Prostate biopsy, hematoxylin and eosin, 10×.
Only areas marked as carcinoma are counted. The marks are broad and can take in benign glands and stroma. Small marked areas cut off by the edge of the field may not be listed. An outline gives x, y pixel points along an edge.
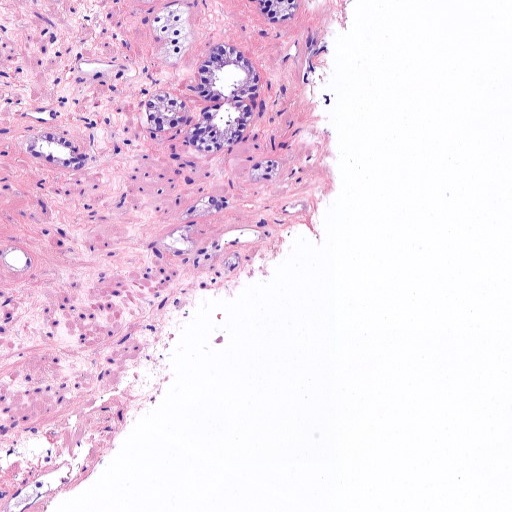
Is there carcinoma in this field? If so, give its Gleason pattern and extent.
Yes: adenocarcinoma of the prostate, Gleason pattern 3.
Pattern 3 in under 5% of the tissue.
Pattern 3:
23,146 24,152 29,158 34,161 48,164 51,167 70,171 79,171 82,168 83,170 86,168 85,166 88,159 85,152 73,143 72,140 69,140 64,136 59,136 51,131 38,131 38,133 32,134 27,138 26,144